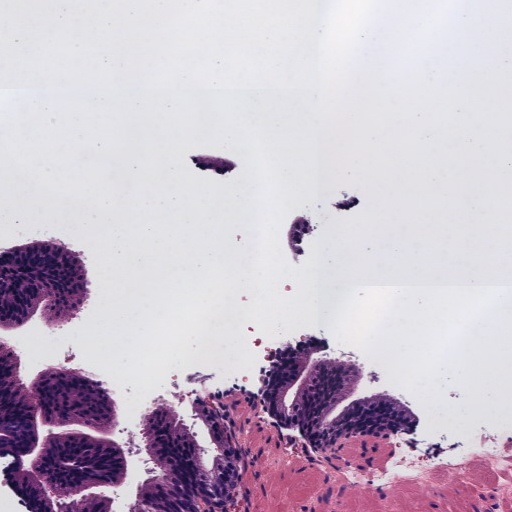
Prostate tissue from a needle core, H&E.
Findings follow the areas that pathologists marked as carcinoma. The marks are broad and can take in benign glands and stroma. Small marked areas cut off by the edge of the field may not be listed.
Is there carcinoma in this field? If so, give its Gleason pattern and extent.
No carcinoma. Benign prostate.